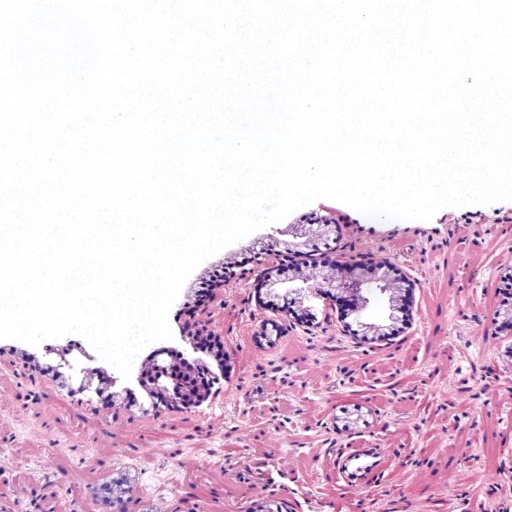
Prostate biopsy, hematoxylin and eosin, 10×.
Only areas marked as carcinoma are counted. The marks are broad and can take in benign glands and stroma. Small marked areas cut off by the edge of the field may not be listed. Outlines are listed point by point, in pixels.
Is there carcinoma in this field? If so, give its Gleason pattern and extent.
Yes: adenocarcinoma of the prostate, Gleason pattern 4.
Pattern 4 in under 5% of the tissue.
No cribriform glands.
Pattern 4:
159,511 143,502 149,478 147,467 139,460 98,466 82,482 81,505 92,511
509,256 500,273 496,286 492,315 495,345 509,370 511,370 511,256